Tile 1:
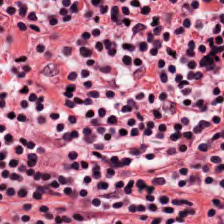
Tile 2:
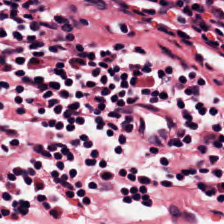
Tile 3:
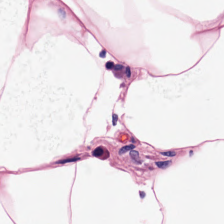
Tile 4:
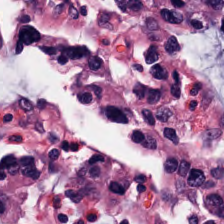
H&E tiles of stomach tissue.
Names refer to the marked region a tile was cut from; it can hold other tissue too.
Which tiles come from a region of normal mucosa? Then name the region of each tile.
None of them.
Tile 1: lymphocyte aggregate.
Tile 2: lymphocyte aggregate.
Tile 3: adipose tissue.
Tile 4: tumor epithelium.